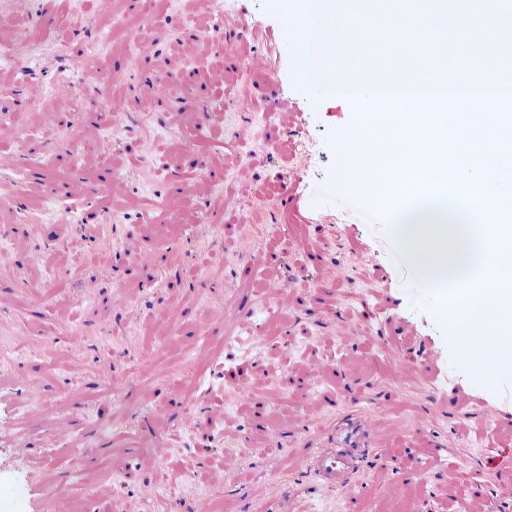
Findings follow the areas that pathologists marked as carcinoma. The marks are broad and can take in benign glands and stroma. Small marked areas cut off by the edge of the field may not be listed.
Prostate biopsy, hematoxylin and eosin, 10×.
Benign prostatic tissue; no carcinoma.